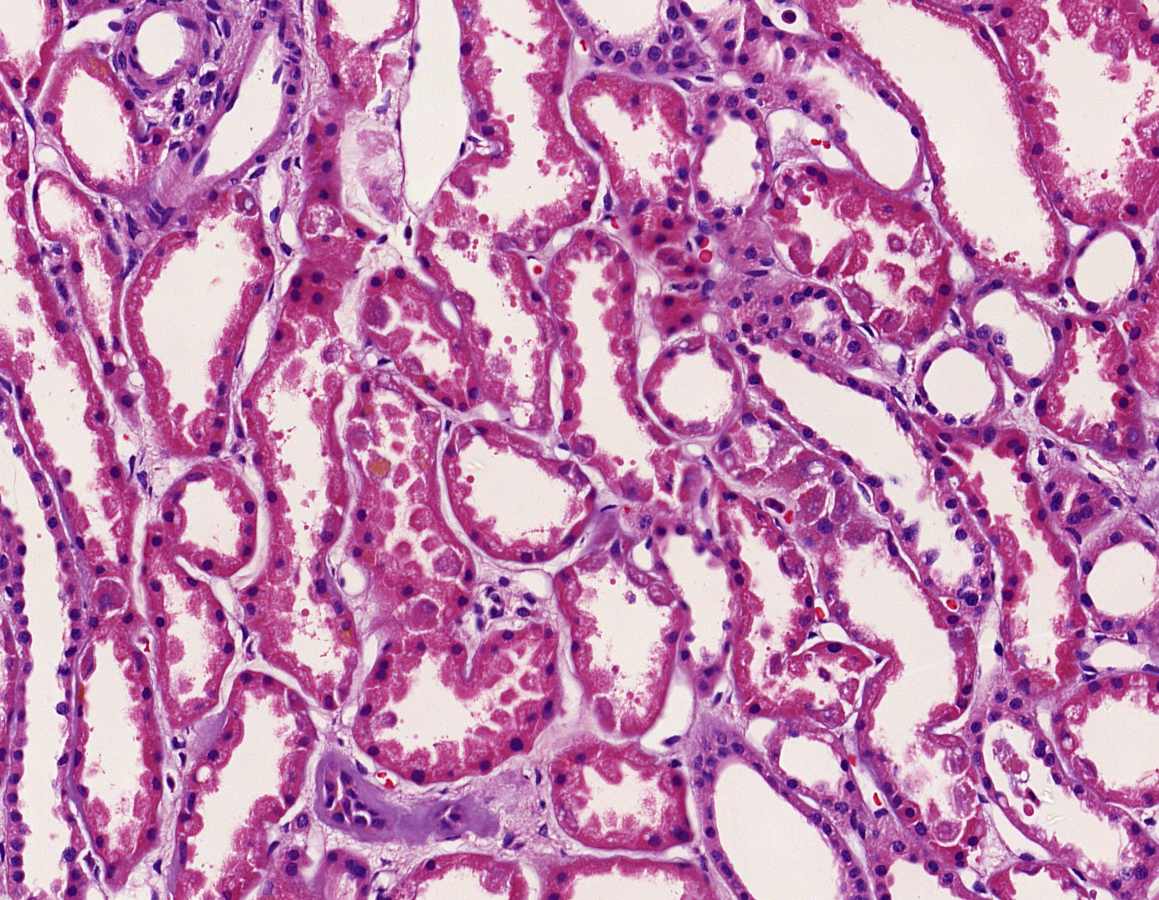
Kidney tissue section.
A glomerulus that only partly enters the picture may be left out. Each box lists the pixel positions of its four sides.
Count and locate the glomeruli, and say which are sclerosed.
This field holds no glomerulus.